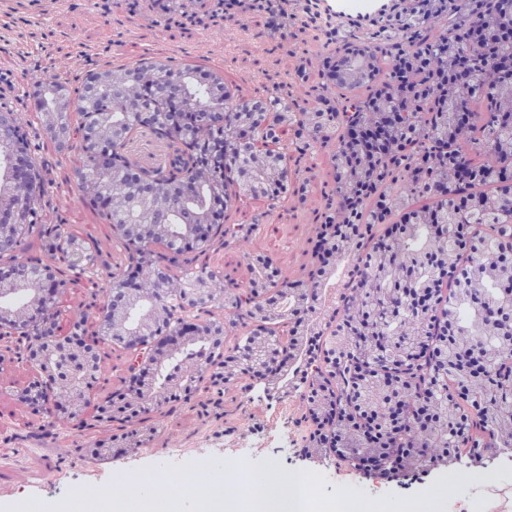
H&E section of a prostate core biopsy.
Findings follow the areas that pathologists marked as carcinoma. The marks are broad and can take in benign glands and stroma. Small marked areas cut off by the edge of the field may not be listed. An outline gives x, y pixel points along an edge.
Diagnosis: prostatic adenocarcinoma
Gleason pattern 4: about 85% of the tissue
No cribriform glands.
Pattern 4:
49,0 79,27 290,76 326,118 330,194 232,317 220,256 286,192 228,73 167,56 24,95 0,80 0,425 106,469 219,361 241,412 330,455 511,464 511,0